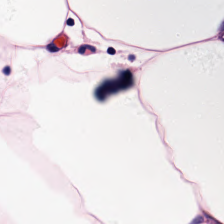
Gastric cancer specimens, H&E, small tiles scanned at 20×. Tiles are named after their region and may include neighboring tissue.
Region of adipose tissue.
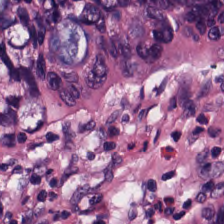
Region of tumor epithelium.
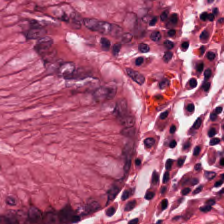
Region of normal gastric mucosa.
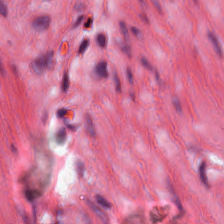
Region of smooth muscle.
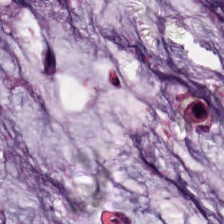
Region of mucin.
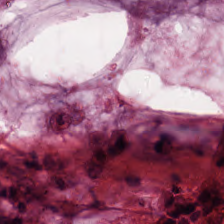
Region of mucin.
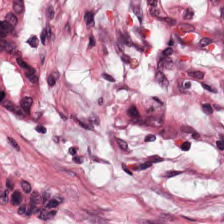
Region of stroma.
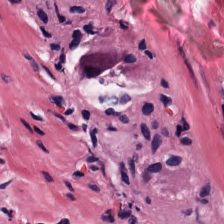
Region of smooth muscle.